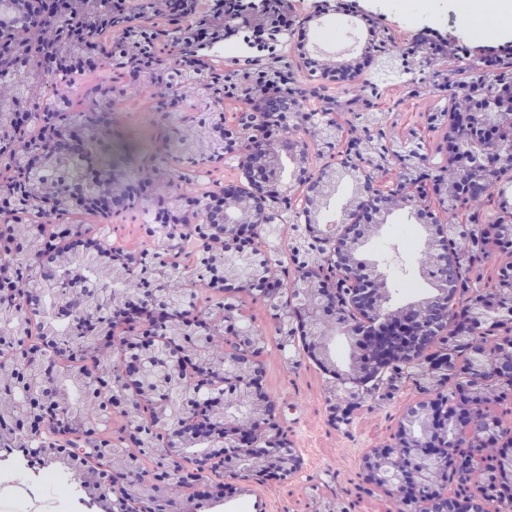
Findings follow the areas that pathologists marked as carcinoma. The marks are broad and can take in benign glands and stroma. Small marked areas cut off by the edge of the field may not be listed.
H&E section of a prostate core biopsy.
Diagnosis: adenocarcinoma
Gleason pattern 4: nearly all of the tissue